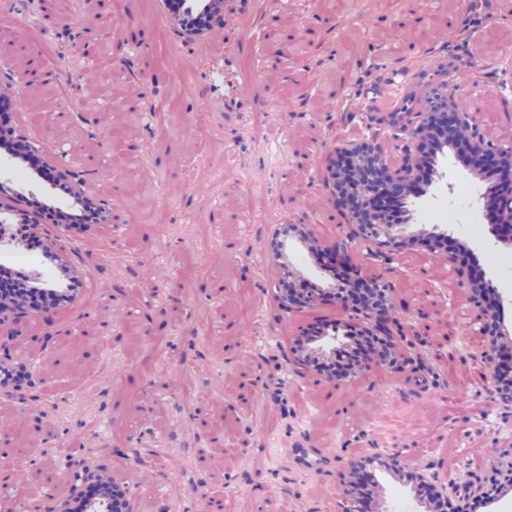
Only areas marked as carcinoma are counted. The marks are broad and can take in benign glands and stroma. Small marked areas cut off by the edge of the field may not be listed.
Prostate tissue from a needle core, H&E.
No carcinoma. Benign prostate.